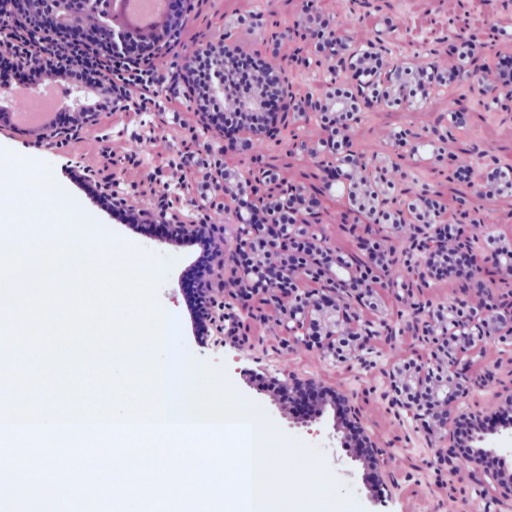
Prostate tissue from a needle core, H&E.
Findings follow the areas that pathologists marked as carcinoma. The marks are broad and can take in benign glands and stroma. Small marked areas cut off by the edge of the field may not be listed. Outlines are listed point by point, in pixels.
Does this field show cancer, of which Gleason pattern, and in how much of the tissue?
Yes: adenocarcinoma, Gleason pattern 4.
Pattern 4 in about 35% of the tissue.
Pattern 4:
197,147 179,184 193,226 228,253 231,304 324,366 373,383 412,423 455,424 468,409 466,365 511,349 511,165 427,172 376,143 300,170 227,144